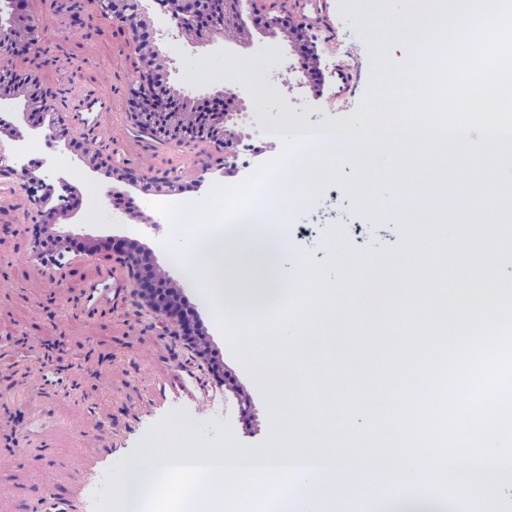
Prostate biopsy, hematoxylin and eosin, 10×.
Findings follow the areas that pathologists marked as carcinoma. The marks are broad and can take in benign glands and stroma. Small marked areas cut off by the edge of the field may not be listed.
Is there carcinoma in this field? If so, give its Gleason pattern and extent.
No carcinoma. Benign prostate.